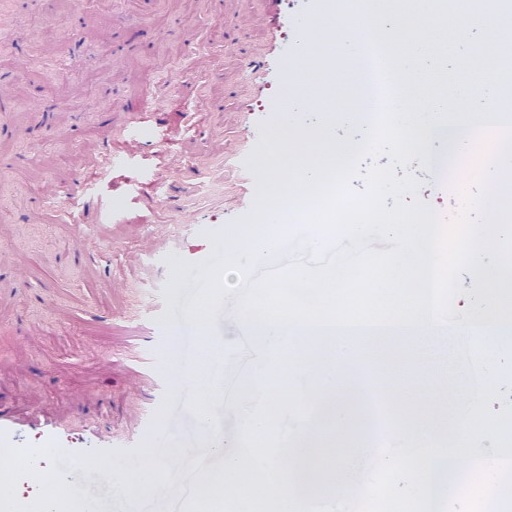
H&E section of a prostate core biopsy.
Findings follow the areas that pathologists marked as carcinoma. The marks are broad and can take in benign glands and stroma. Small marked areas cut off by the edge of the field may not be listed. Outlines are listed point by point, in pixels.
Benign prostatic tissue; no carcinoma.